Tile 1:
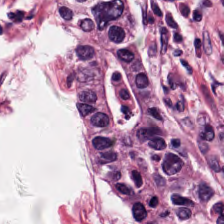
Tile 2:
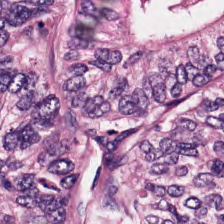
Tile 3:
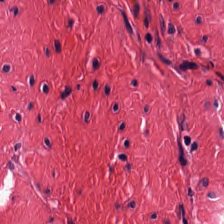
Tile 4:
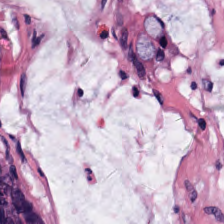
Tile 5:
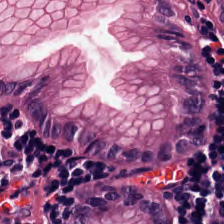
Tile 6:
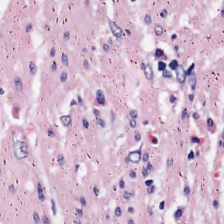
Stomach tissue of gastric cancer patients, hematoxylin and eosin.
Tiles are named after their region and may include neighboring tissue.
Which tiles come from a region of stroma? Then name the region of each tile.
None of them.
Tile 1: tumor epithelium.
Tile 2: tumor epithelium.
Tile 3: smooth muscle.
Tile 4: mucin.
Tile 5: normal gastric mucosa.
Tile 6: debris.